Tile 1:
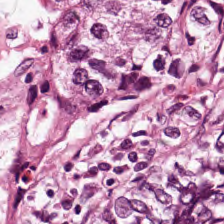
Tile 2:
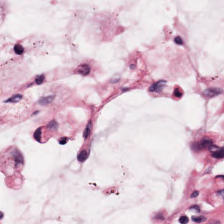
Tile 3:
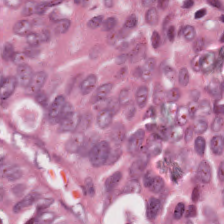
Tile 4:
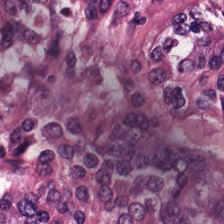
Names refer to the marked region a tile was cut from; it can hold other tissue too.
H&E tiles of stomach tissue.
Tile 1: tumor epithelium.
Tile 2: mucus.
Tile 3: tumor epithelium.
Tile 4: tumor epithelium.